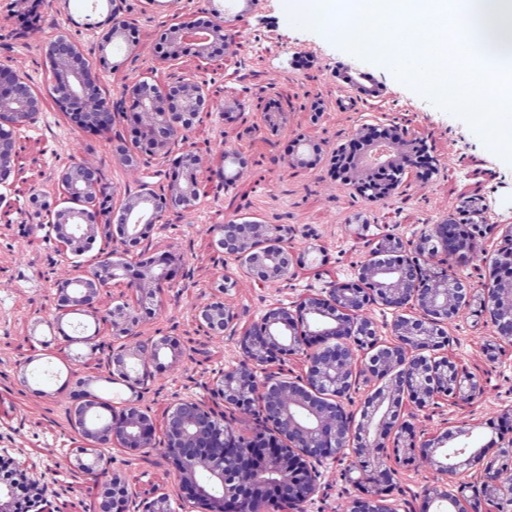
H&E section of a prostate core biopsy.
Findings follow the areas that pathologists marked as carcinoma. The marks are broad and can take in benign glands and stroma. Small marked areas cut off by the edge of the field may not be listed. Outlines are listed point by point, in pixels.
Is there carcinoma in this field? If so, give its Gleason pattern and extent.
Yes: prostatic adenocarcinoma, Gleason pattern 3.
Pattern 3 in about 55% of the tissue.
Pattern 3:
254,0 89,0 88,12 74,12 73,0 0,0 0,71 20,73 46,107 30,135 0,119 0,240 38,232 52,244 54,302 19,336 11,377 31,409 72,414 94,486 158,450 156,399 188,372 194,348 175,327 113,348 102,331 108,291 85,262 144,252 172,225 254,185 311,179 323,160 317,119 295,92 199,69 236,57 231,42 254,27
222,224 222,251 248,273 264,306 245,347 208,384 216,411 242,433 310,454 365,496 400,495 416,464 415,414 464,413 485,402 448,348 470,312 463,284 391,259 313,292 288,243 266,224